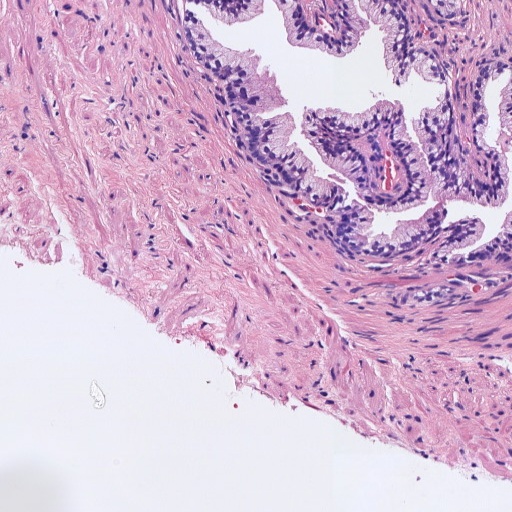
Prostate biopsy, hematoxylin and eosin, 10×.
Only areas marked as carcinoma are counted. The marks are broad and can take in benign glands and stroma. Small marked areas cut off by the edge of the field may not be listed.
No carcinoma. Benign prostate.